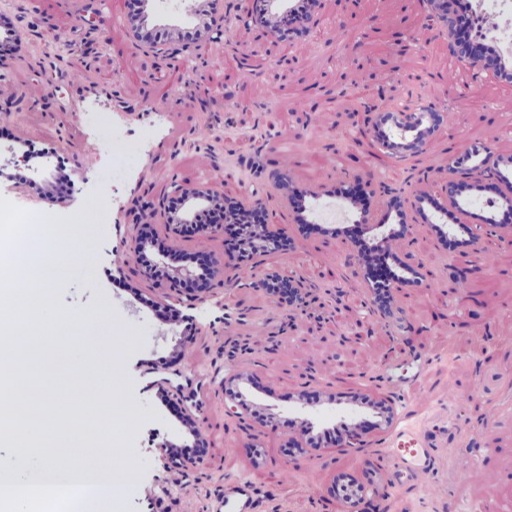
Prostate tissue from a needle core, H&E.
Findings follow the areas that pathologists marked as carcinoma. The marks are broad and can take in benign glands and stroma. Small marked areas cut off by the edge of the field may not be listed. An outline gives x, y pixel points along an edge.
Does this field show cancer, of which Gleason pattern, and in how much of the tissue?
No carcinoma. Benign prostate.